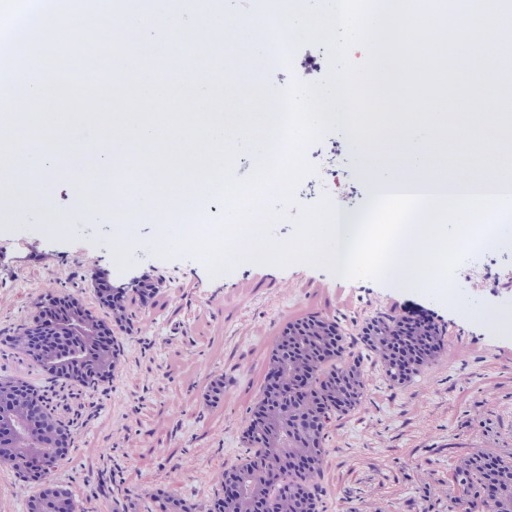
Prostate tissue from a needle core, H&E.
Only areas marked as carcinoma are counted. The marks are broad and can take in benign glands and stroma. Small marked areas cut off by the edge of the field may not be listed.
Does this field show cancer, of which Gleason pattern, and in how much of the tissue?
Yes: prostatic adenocarcinoma, Gleason pattern 4.
Pattern 4 in about 55% of the tissue.